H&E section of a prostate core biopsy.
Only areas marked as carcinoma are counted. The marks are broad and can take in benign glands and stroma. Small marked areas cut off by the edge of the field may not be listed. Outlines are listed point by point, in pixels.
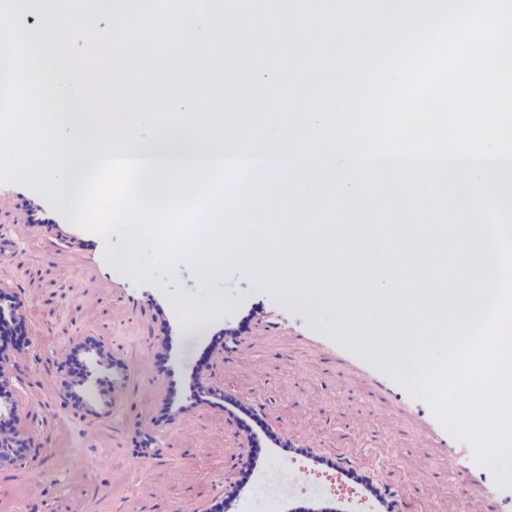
Benign prostatic tissue; no carcinoma.